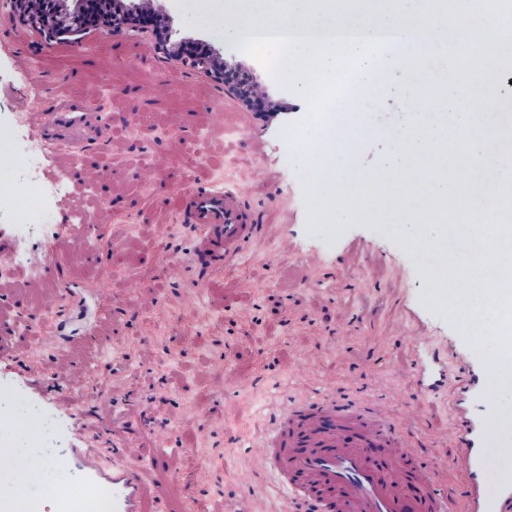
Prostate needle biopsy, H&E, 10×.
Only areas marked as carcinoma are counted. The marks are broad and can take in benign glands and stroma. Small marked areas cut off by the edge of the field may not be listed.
Benign prostatic tissue; no carcinoma.